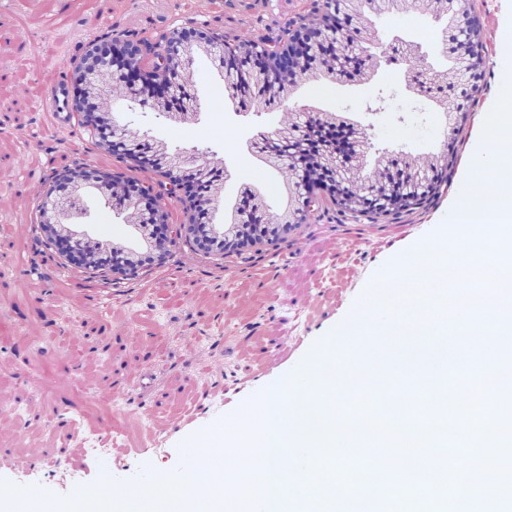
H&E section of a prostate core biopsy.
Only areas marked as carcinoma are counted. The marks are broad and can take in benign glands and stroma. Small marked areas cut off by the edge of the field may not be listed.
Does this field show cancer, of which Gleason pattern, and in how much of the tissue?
Benign prostatic tissue; no carcinoma.